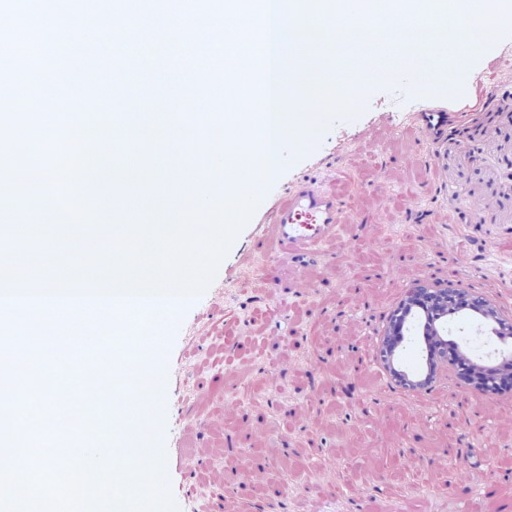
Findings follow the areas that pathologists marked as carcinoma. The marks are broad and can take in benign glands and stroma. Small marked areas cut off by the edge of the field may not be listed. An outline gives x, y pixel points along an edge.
Prostate needle biopsy, H&E, 10×.
Benign prostatic tissue; no carcinoma.